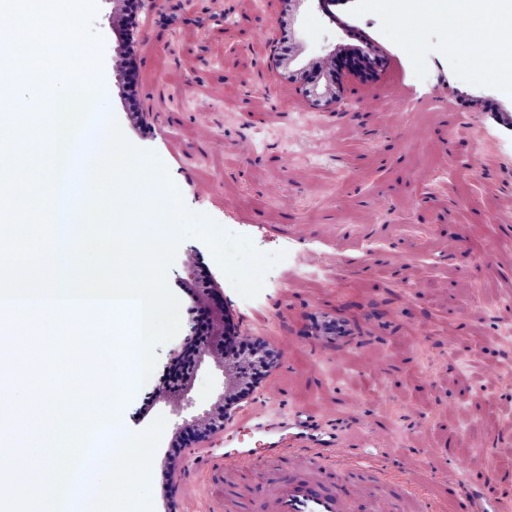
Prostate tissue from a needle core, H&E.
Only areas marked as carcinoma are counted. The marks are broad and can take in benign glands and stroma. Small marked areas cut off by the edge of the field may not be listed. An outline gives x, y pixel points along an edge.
No carcinoma. Benign prostate.